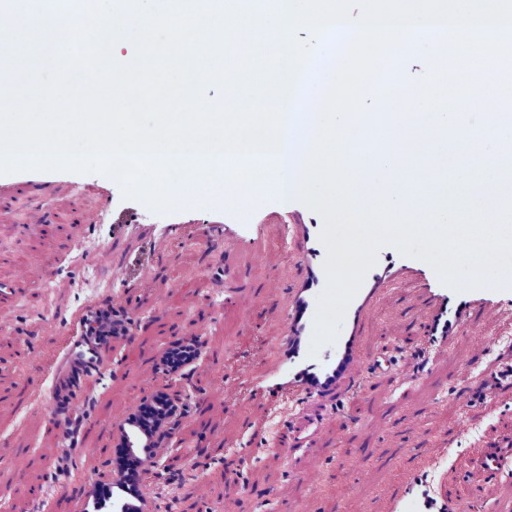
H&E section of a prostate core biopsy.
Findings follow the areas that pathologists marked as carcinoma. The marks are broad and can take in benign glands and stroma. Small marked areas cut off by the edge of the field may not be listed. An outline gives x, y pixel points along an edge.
Benign prostatic tissue; no carcinoma.